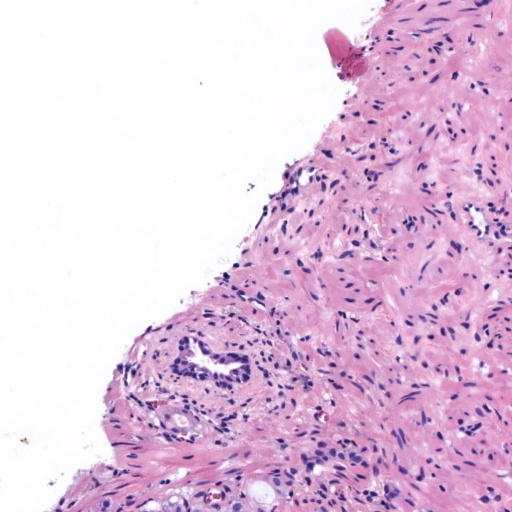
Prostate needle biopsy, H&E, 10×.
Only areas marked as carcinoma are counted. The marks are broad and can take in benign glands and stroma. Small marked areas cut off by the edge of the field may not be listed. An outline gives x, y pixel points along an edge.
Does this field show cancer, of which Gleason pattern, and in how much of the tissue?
Yes: adenocarcinoma of the prostate, Gleason pattern 4.
Pattern 4 in under 5% of the tissue.
Pattern 4:
(134, 511) (256, 511) (252, 503) (243, 496) (233, 497) (223, 506) (216, 508) (209, 504) (200, 502) (193, 493) (190, 492) (174, 496) (160, 508) (158, 506) (142, 506)